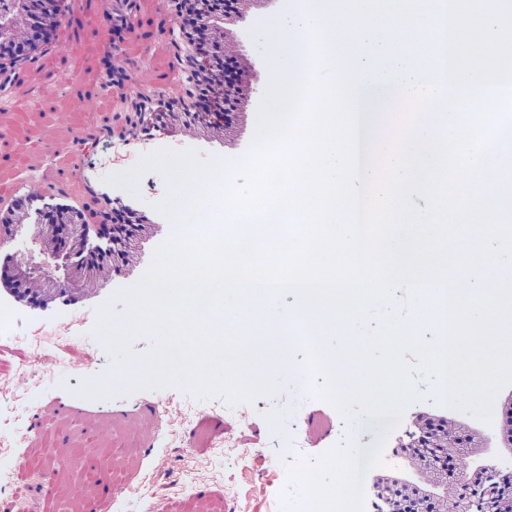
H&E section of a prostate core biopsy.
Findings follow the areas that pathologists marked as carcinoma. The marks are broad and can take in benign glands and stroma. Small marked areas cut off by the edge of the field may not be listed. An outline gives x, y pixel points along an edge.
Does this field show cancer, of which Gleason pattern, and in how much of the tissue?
Yes: prostatic adenocarcinoma, Gleason pattern 3.
Pattern 3 in under 5% of the tissue.
Pattern 3:
80,0 0,0 0,82 39,54 77,11